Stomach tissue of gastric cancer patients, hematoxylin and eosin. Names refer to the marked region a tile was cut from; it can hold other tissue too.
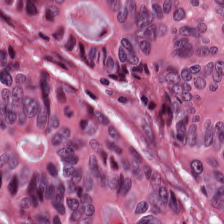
Tissue class: tumor epithelium.
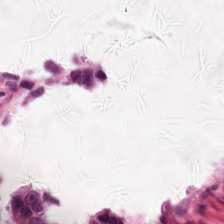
Tissue class: mucin.
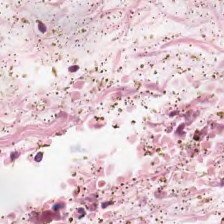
Tissue class: debris.
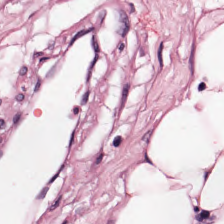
Tissue class: adipose tissue.